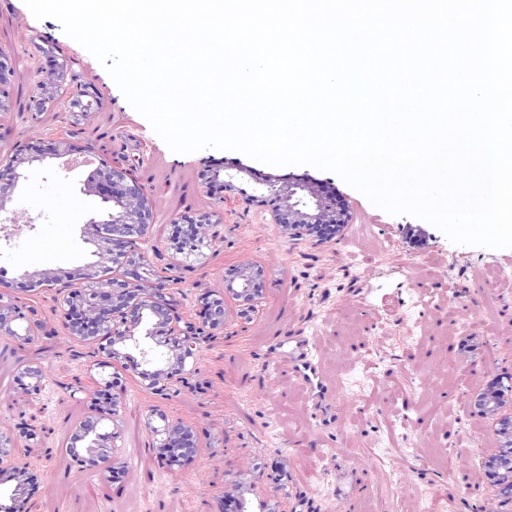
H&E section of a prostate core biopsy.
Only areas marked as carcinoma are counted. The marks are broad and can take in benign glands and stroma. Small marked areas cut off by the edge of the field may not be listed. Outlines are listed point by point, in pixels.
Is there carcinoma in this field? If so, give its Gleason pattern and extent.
Yes: adenocarcinoma of the prostate, Gleason pattern 4.
Pattern 4 in about 5% of the tissue.
Pattern 4:
59,36 38,36 34,49 39,65 34,75 18,91 0,91 0,160 7,150 27,140 54,137 78,141 102,116 99,101 79,85 74,55
511,359 507,371 497,371 484,378 471,397 474,414 494,422 490,431 495,444 484,459 482,475 492,489 502,489 511,482